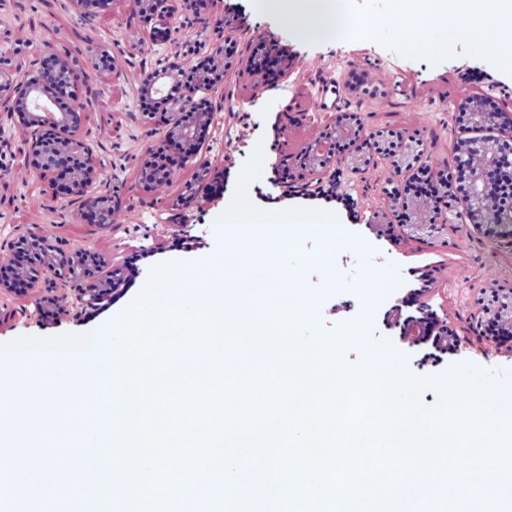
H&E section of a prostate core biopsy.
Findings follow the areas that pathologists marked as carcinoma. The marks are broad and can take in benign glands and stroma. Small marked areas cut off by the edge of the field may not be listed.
Prostatic adenocarcinoma, Gleason pattern 4 in about 15% and pattern 3 in about 10% of the tissue.
No cribriform glands.